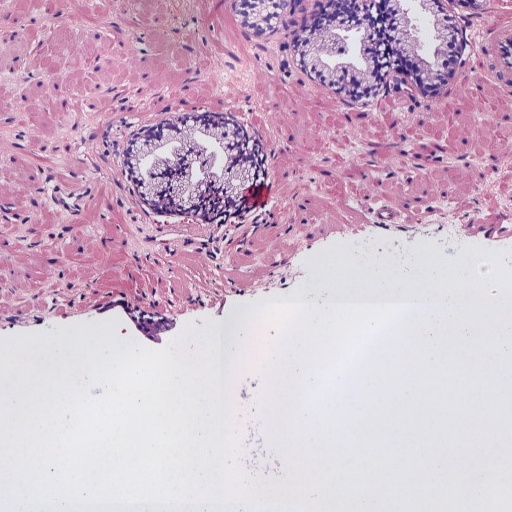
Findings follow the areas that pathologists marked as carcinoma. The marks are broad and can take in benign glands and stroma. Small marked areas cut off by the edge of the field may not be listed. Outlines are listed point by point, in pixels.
Prostate biopsy, hematoxylin and eosin, 10×.
Benign prostatic tissue; no carcinoma.